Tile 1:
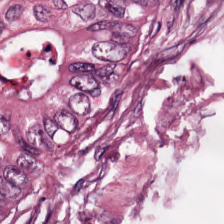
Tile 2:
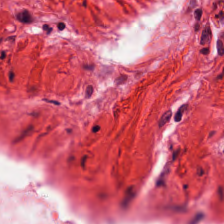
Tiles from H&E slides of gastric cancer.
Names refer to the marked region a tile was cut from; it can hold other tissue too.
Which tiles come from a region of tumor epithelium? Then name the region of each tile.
Tile 1.
Tile 1: tumor epithelium.
Tile 2: smooth muscle.